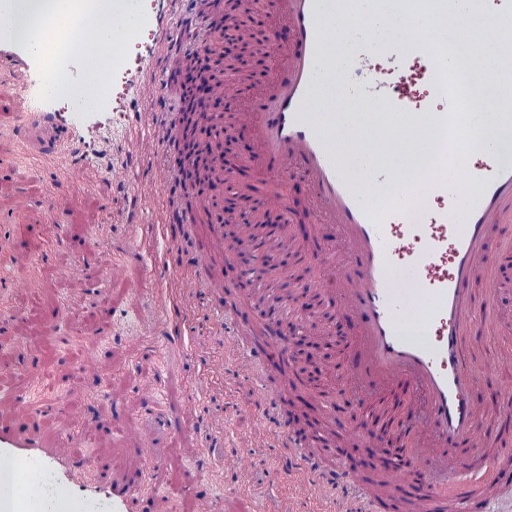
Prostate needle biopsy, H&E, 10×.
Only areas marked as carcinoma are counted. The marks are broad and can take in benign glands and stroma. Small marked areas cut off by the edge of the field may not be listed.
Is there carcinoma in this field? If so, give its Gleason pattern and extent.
No carcinoma. Benign prostate.